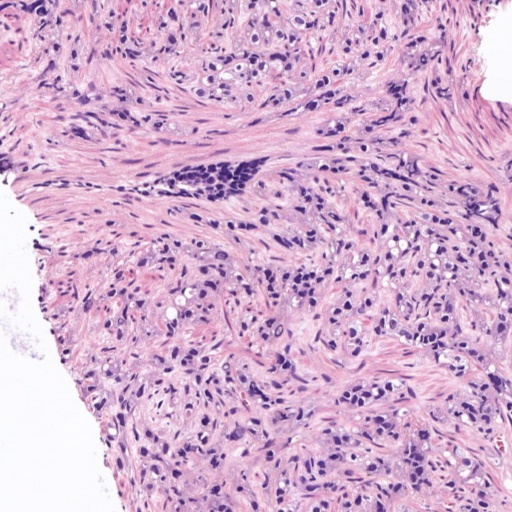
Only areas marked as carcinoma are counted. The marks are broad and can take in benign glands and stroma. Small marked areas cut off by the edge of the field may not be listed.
Prostate needle biopsy, H&E, 10×.
Diagnosis: adenocarcinoma
Gleason pattern 5: about 80% of the tissue